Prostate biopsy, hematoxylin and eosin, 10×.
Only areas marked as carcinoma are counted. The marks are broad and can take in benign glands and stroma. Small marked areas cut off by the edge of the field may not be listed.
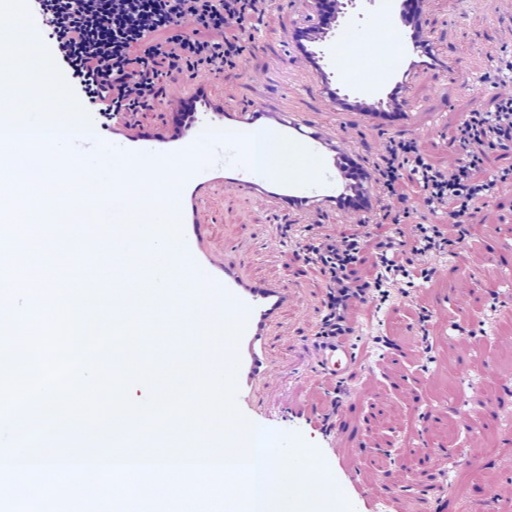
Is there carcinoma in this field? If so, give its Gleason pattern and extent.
No carcinoma. Benign prostate.